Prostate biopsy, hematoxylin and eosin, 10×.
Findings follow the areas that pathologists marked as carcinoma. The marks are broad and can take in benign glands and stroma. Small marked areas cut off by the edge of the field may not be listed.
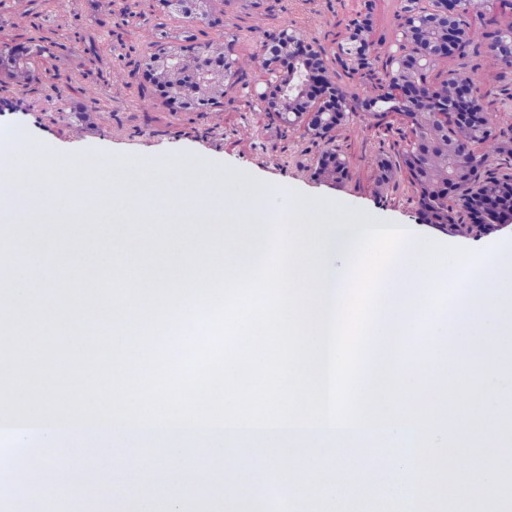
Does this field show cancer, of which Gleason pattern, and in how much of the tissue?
Yes: prostatic adenocarcinoma, Gleason pattern 4.
Pattern 4 in about 55% of the tissue.
No cribriform glands.